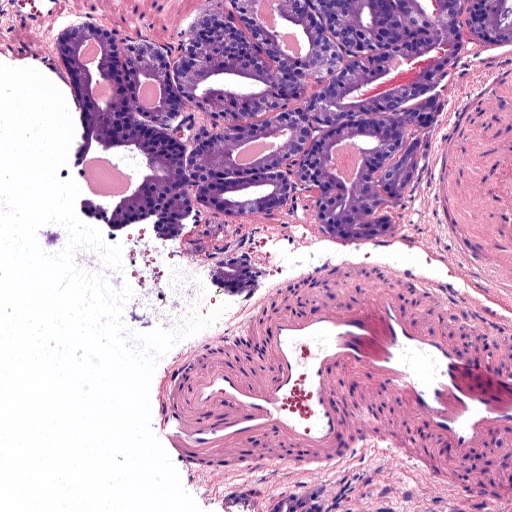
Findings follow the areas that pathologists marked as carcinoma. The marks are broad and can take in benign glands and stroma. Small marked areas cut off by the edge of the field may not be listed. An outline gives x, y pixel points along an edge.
Prostate biopsy, hematoxylin and eosin, 10×.
Diagnosis: adenocarcinoma
Gleason pattern 3: about 25% of the tissue
Pattern 3:
(125, 42) (123, 83) (146, 123) (167, 128) (198, 111) (219, 128) (184, 160) (200, 186) (194, 200) (230, 219) (275, 211) (293, 188) (280, 168) (298, 154) (296, 181) (320, 190) (317, 231) (355, 245) (394, 227) (373, 217) (404, 140) (393, 114) (458, 53) (465, 0) (220, 0) (220, 15) (187, 26) (172, 64) (157, 45)